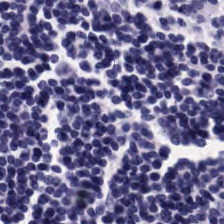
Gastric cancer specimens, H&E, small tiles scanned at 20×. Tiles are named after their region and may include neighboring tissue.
Tissue class: lymphocyte aggregate.
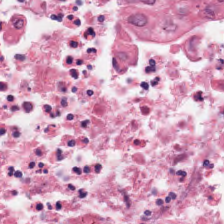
Tissue class: debris.
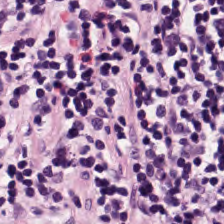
Tissue class: lymphocyte aggregate.
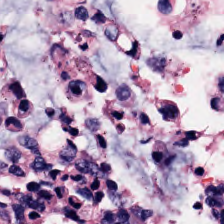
Tissue class: mucin.
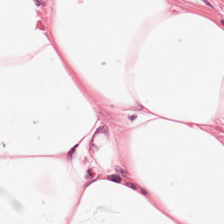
Tissue class: adipose tissue.
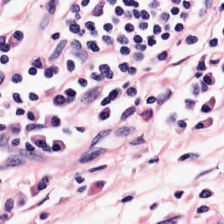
Tissue class: lymphocyte aggregate.